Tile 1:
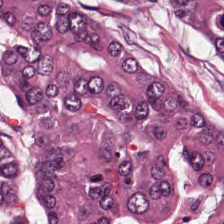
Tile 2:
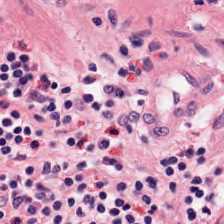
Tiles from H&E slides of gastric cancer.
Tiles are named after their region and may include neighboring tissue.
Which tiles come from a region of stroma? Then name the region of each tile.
None of them.
Tile 1: tumor epithelium.
Tile 2: lymphocyte aggregate.